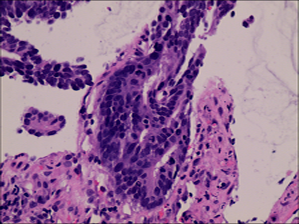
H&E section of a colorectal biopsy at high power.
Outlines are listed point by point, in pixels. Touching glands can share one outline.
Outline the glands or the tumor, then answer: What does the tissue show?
Tumor epithelium:
(0, 0) (0, 75) (8, 71) (16, 79) (62, 88) (70, 85) (79, 89) (85, 84) (92, 84) (84, 65) (47, 62) (32, 45) (6, 32) (9, 17) (20, 16) (23, 12) (30, 17) (64, 17) (65, 11) (81, 0)
(235, 0) (165, 0) (154, 33) (110, 77) (98, 140) (115, 199) (148, 208) (164, 199) (189, 141) (188, 100) (203, 42)
Adenocarcinoma.